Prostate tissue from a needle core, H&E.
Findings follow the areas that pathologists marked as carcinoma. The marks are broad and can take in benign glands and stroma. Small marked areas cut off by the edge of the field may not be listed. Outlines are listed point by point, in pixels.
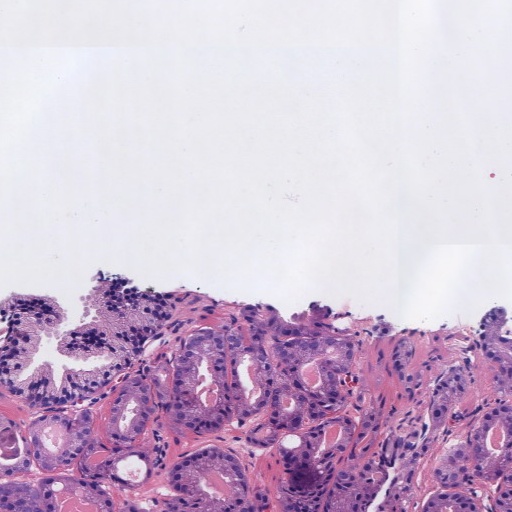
Adenocarcinoma of the prostate, Gleason pattern 3 in nearly all of the tissue.
Pattern 3:
(0, 334) (0, 511) (511, 511) (511, 367) (319, 313)